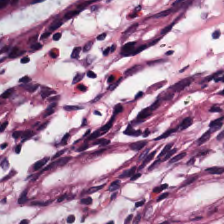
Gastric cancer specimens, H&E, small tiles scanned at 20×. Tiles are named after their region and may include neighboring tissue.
Tissue class: stroma.
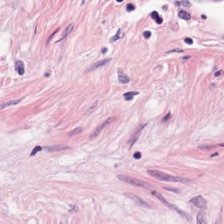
Tissue class: muscle.
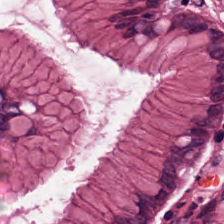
Tissue class: normal mucosa.
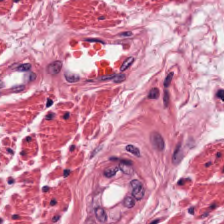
Tissue class: muscle.
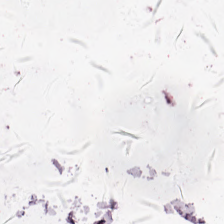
Tissue class: mucus.
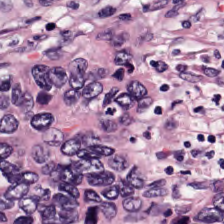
Tissue class: tumor epithelium.